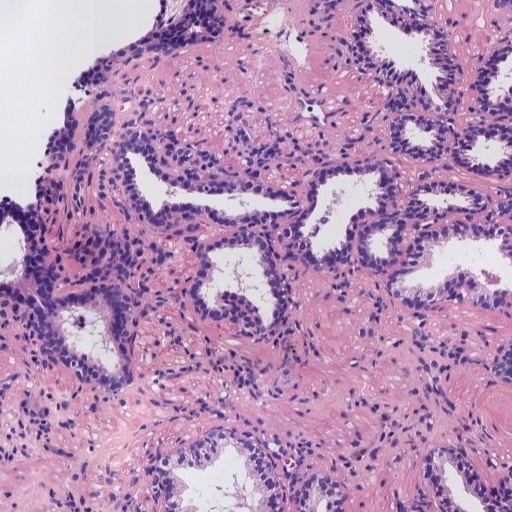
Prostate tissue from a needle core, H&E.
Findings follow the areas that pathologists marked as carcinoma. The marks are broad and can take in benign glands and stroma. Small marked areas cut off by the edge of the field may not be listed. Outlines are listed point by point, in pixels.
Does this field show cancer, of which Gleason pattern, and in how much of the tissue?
No carcinoma. Benign prostate.